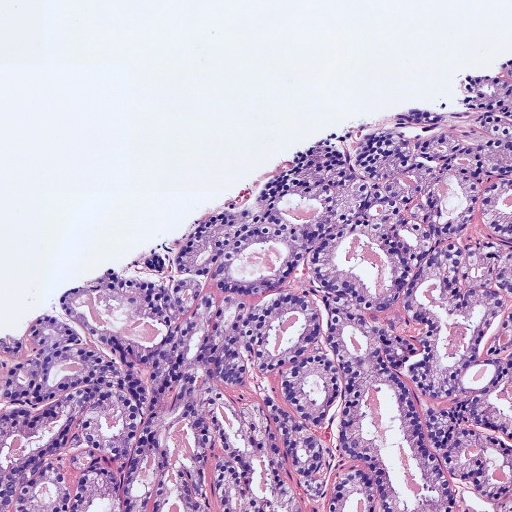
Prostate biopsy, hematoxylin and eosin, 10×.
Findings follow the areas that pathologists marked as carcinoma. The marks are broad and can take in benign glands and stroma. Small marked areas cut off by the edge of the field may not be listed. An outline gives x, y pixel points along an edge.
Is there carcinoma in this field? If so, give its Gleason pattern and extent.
Yes: adenocarcinoma, Gleason pattern 3.
Pattern 3 in nearly all of the tissue.
Pattern 3:
511,56 0,348 0,511 511,511